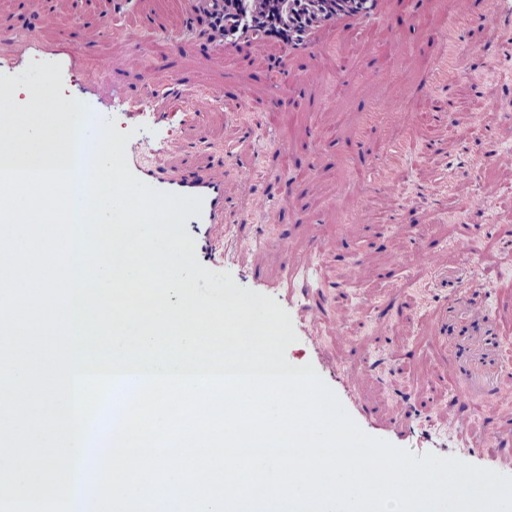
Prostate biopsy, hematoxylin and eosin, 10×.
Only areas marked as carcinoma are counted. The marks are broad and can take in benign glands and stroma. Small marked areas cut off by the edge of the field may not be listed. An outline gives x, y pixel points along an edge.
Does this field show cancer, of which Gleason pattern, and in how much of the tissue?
Benign prostatic tissue; no carcinoma.